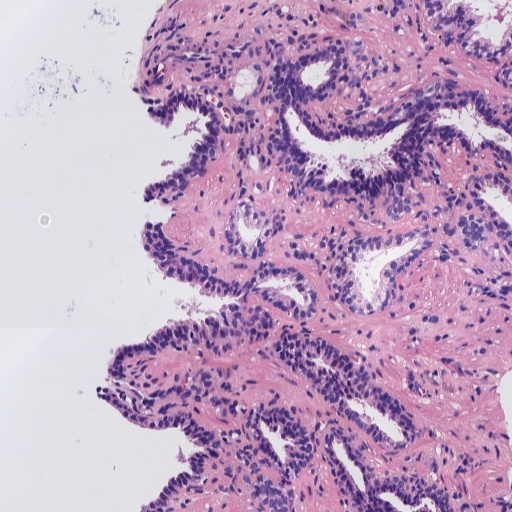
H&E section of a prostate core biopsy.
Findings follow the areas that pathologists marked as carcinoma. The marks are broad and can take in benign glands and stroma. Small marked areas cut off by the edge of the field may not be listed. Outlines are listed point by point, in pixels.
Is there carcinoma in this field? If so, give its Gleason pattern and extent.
Benign prostatic tissue; no carcinoma.